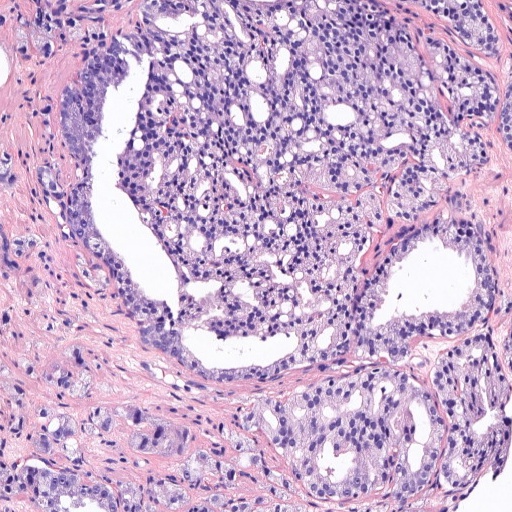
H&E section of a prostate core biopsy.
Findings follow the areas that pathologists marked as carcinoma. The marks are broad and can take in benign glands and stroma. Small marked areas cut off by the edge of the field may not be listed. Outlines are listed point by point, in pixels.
Diagnosis: adenocarcinoma of the prostate
Gleason pattern 4: about 55% of the tissue
Cribriform glands are present.
Pattern 4:
(131, 0) (50, 102) (69, 240) (148, 355) (218, 382) (336, 363) (370, 234) (473, 179) (459, 124) (493, 119) (511, 158) (511, 0); excluding (382, 3) (385, 2) (395, 6) (425, 10) (428, 13) (436, 16) (448, 31) (448, 40) (446, 42) (441, 42) (426, 36) (422, 39) (422, 44) (427, 54) (425, 55) (413, 42) (410, 42) (399, 35) (397, 24) (389, 16) (387, 9)
(445, 440) (428, 378) (396, 364) (258, 398) (236, 417) (239, 427) (261, 431) (311, 498) (332, 504) (382, 490) (412, 498) (432, 480)